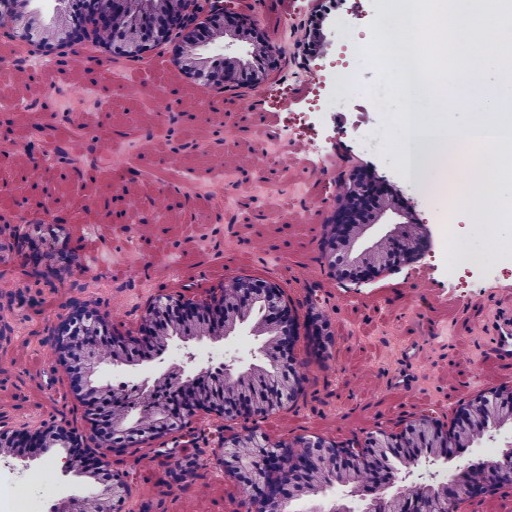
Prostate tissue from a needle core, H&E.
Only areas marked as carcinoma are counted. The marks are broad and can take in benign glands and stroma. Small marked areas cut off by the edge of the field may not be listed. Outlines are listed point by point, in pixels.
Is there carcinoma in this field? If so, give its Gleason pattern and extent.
No carcinoma. Benign prostate.